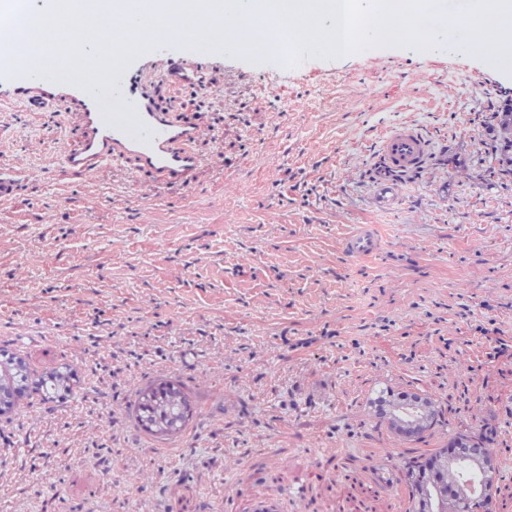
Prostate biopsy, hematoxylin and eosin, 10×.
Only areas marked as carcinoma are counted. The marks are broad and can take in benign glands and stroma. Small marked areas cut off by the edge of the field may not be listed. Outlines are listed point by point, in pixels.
Adenocarcinoma, Gleason pattern 4 in about 10% of the tissue.
Cribriform pattern: absent.
Pattern 4:
35,326 0,333 0,487 25,504 9,477 11,450 23,430 76,382 88,362 88,347 82,340
511,426 459,426 443,434 410,472 400,511 511,511
500,87 480,98 448,144 445,176 457,194 511,186 511,95